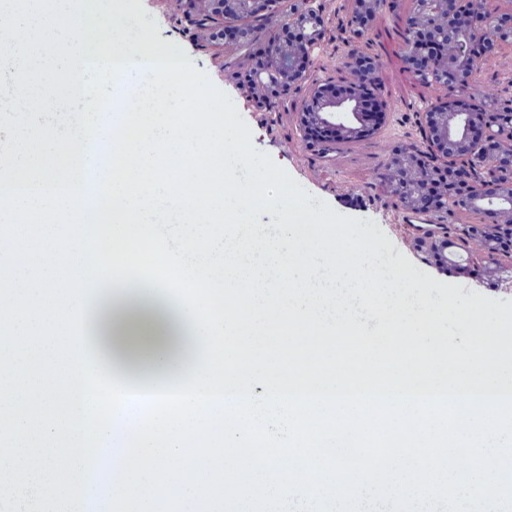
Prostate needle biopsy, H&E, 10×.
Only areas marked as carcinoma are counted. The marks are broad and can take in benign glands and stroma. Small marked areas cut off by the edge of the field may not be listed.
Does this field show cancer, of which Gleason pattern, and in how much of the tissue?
Yes: prostatic adenocarcinoma, Gleason patterns 4 and 3.
Pattern 4 in about 35% and pattern 3 in about 20% of the tissue.